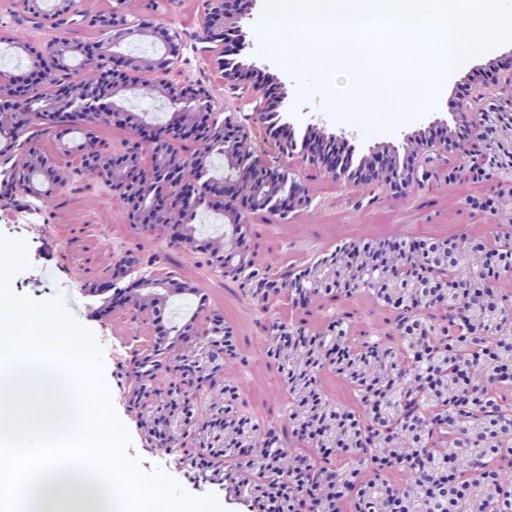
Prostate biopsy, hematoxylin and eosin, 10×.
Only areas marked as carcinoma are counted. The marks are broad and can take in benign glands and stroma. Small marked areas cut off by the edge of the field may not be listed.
Diagnosis: adenocarcinoma
Gleason pattern 4: about 45% of the tissue
Cribriform pattern: absent.